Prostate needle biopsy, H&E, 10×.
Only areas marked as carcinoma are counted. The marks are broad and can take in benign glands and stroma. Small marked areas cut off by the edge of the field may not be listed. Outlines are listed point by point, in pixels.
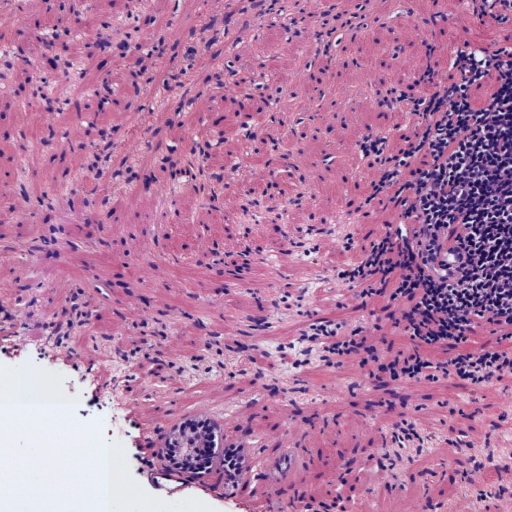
Benign prostatic tissue; no carcinoma.